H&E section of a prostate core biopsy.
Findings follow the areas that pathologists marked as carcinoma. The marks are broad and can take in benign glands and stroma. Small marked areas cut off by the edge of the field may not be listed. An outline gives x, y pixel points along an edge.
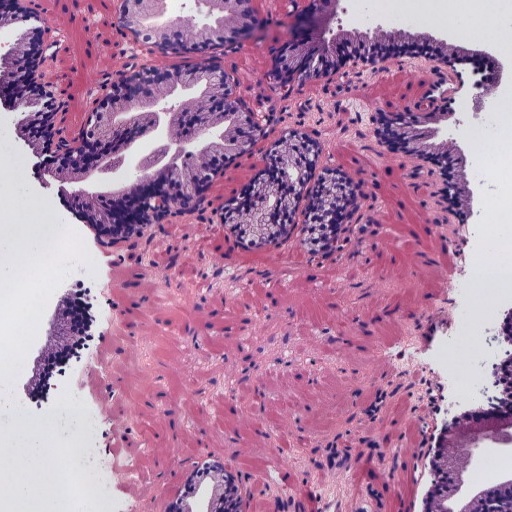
No carcinoma. Benign prostate.